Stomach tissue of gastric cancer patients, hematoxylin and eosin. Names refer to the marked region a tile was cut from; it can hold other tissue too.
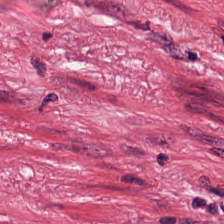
Region of smooth muscle.
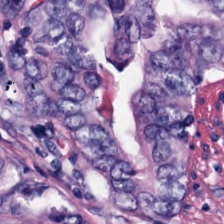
Region of tumor epithelium.
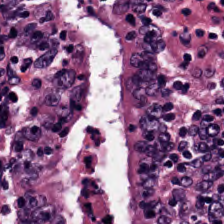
Region of tumor epithelium.
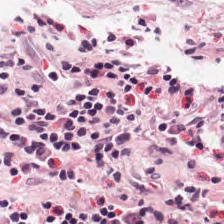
Region of lymphocyte aggregate.
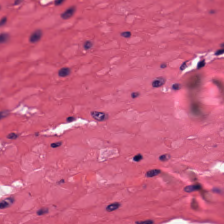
Region of smooth muscle.
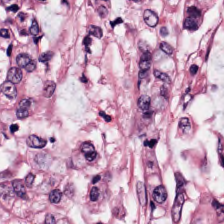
Region of tumor epithelium.